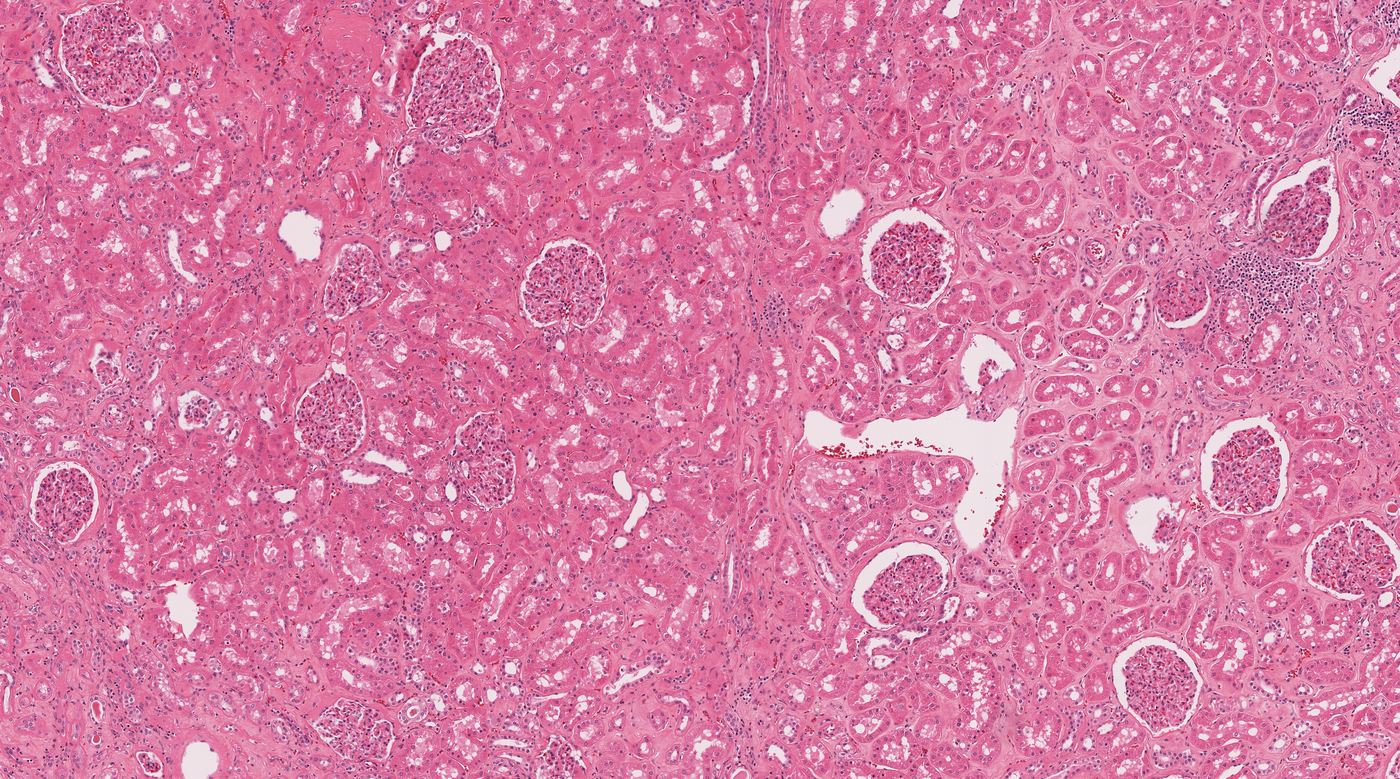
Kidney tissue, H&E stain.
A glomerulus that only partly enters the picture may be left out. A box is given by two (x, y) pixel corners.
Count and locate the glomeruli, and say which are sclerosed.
17 glomeruli: 15 normal and 2 sclerosed, so 12% are sclerosed.
Normal:
- (24, 454)-(104, 547)
- (56, 0)-(163, 111)
- (292, 365)-(370, 460)
- (310, 699)-(397, 765)
- (319, 241)-(387, 321)
- (404, 28)-(506, 142)
- (449, 411)-(520, 512)
- (521, 238)-(613, 334)
- (845, 540)-(956, 630)
- (853, 204)-(961, 309)
- (1107, 632)-(1205, 739)
- (1154, 276)-(1213, 331)
- (1192, 411)-(1296, 521)
- (1252, 153)-(1345, 265)
- (1302, 513)-(1399, 606) (cut by the edge)
Sclerosed:
- (957, 329)-(1019, 399)
- (1124, 493)-(1186, 554)